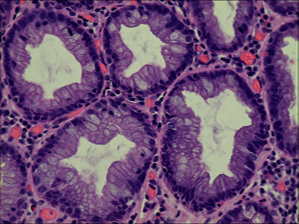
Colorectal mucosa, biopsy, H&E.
Impression: serrated adenoma.